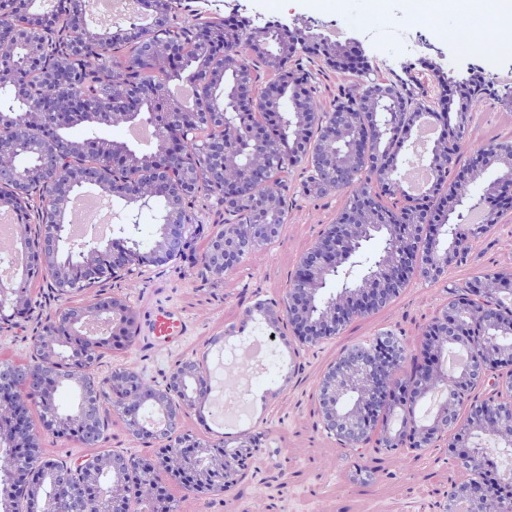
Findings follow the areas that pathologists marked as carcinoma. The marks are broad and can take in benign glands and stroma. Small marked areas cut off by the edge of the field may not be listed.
Prostate needle biopsy, H&E, 10×.
Diagnosis: adenocarcinoma of the prostate
Gleason pattern 3: nearly all of the tissue